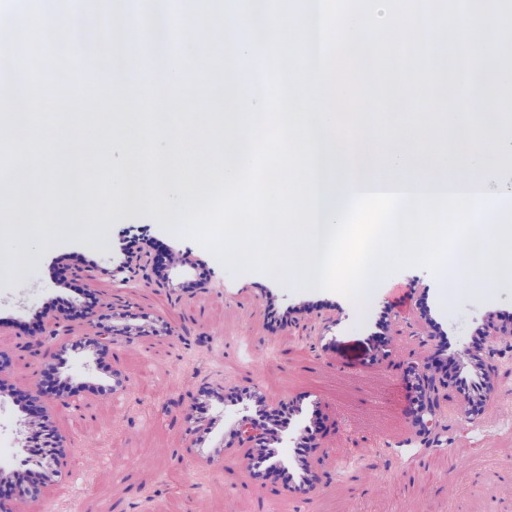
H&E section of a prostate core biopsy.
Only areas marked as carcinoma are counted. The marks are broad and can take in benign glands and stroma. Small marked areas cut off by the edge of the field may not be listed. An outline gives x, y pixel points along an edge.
Benign prostatic tissue; no carcinoma.